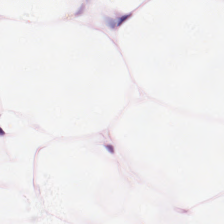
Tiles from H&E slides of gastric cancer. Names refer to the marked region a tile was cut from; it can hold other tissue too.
Region of adipose tissue.
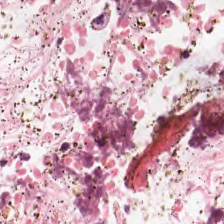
Region of debris.
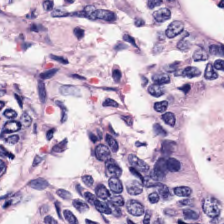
Region of tumor epithelium.
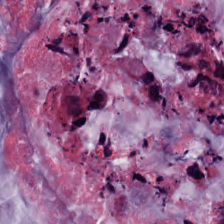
Region of debris.
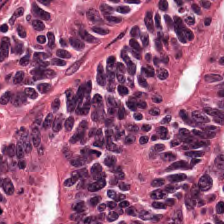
Region of tumor epithelium.
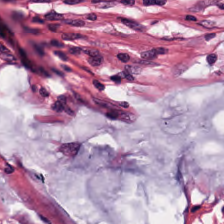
Region of mucus.